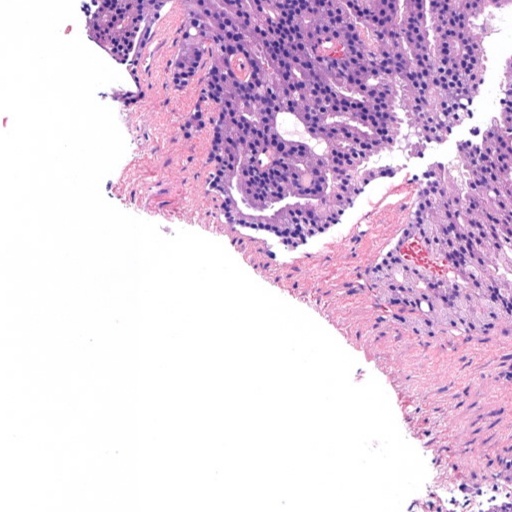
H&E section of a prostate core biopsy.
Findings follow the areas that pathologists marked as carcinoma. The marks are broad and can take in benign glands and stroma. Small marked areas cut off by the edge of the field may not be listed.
Adenocarcinoma of the prostate, Gleason pattern 4 in about 60% of the tissue.
Cribriform pattern: absent.